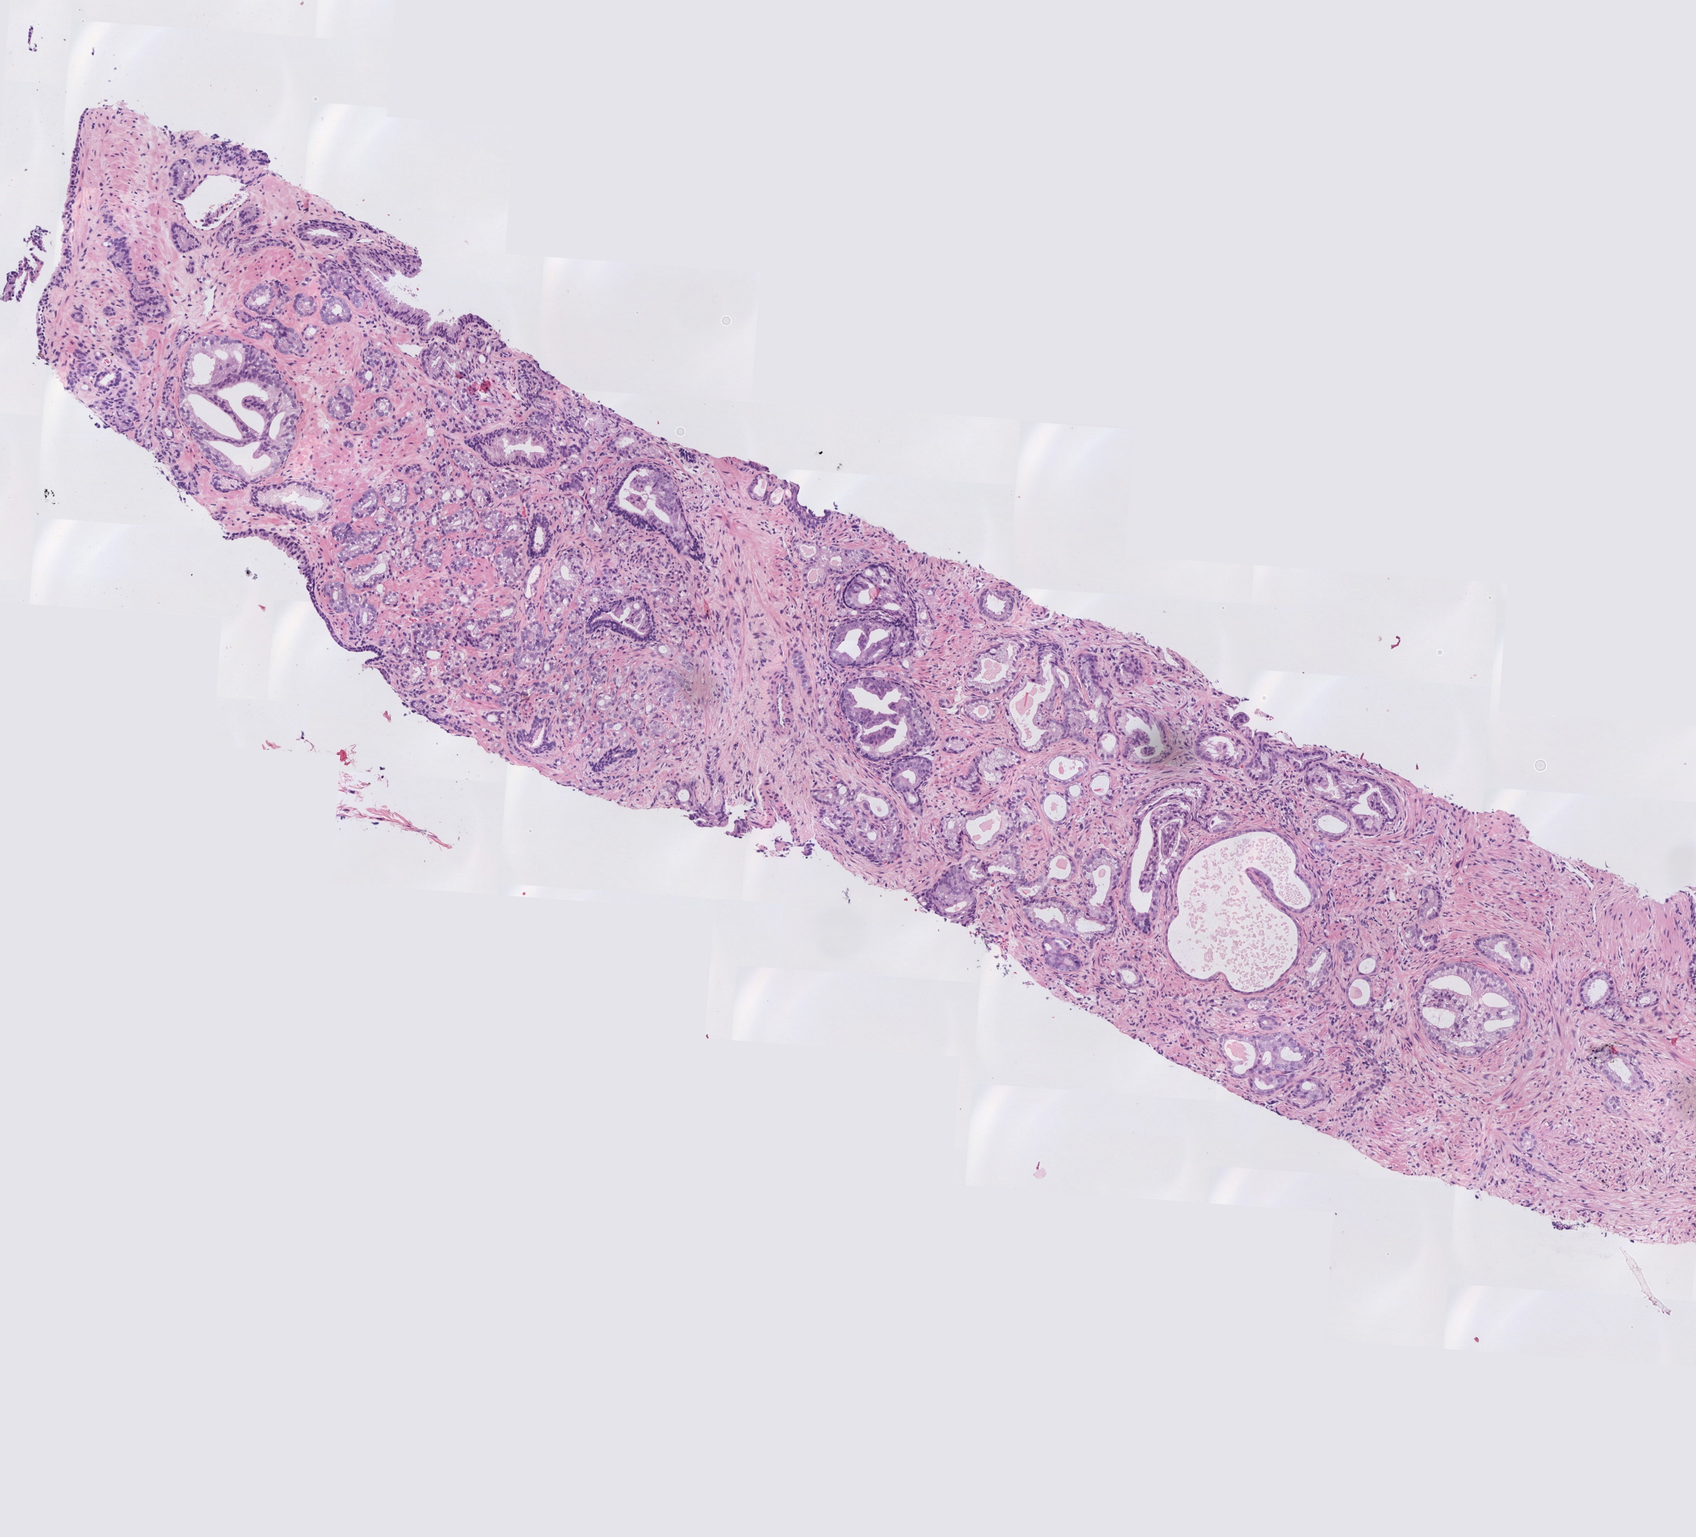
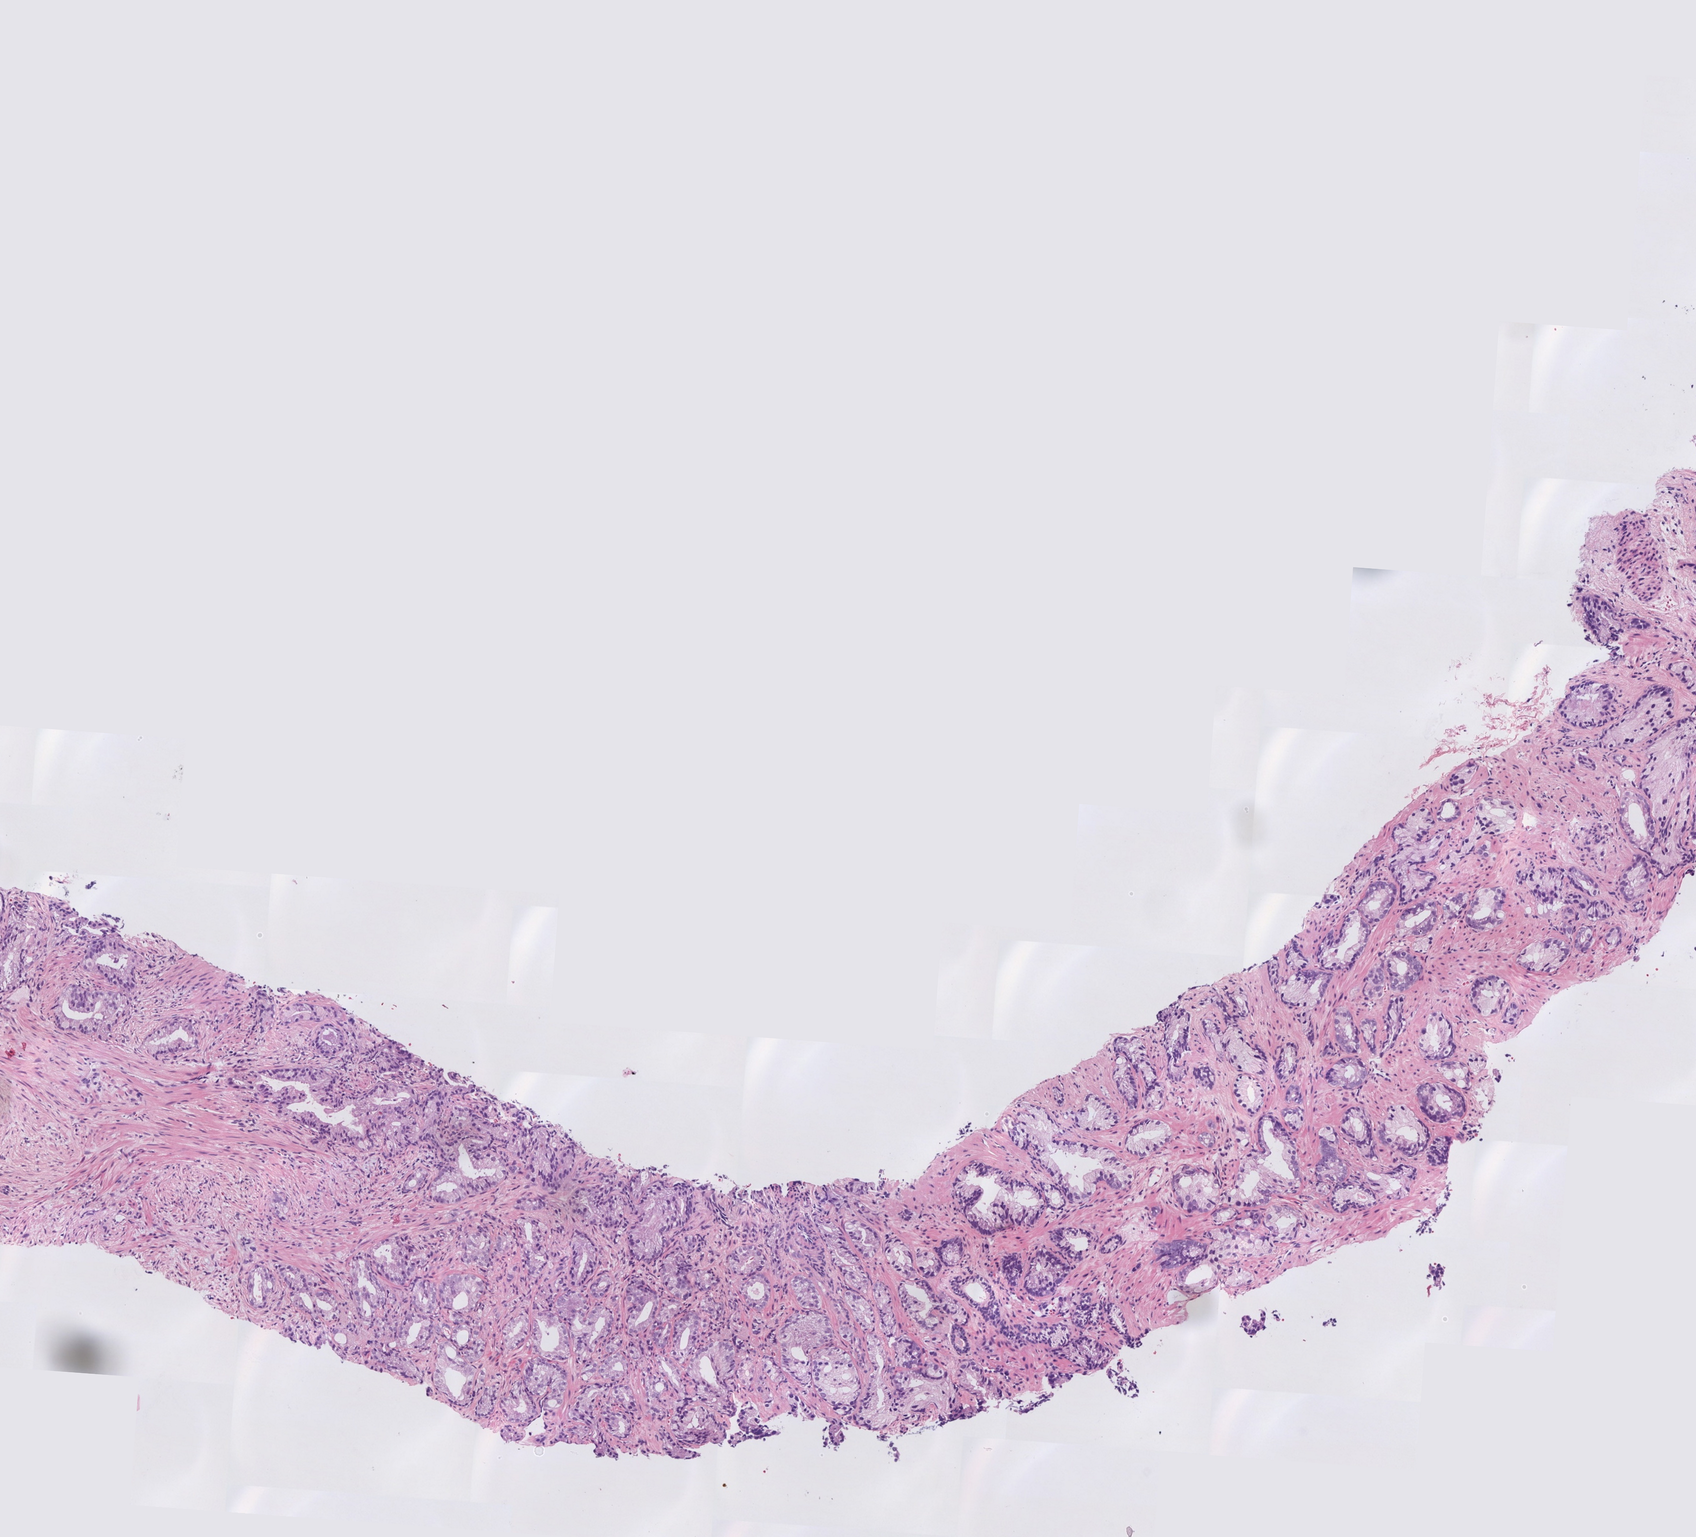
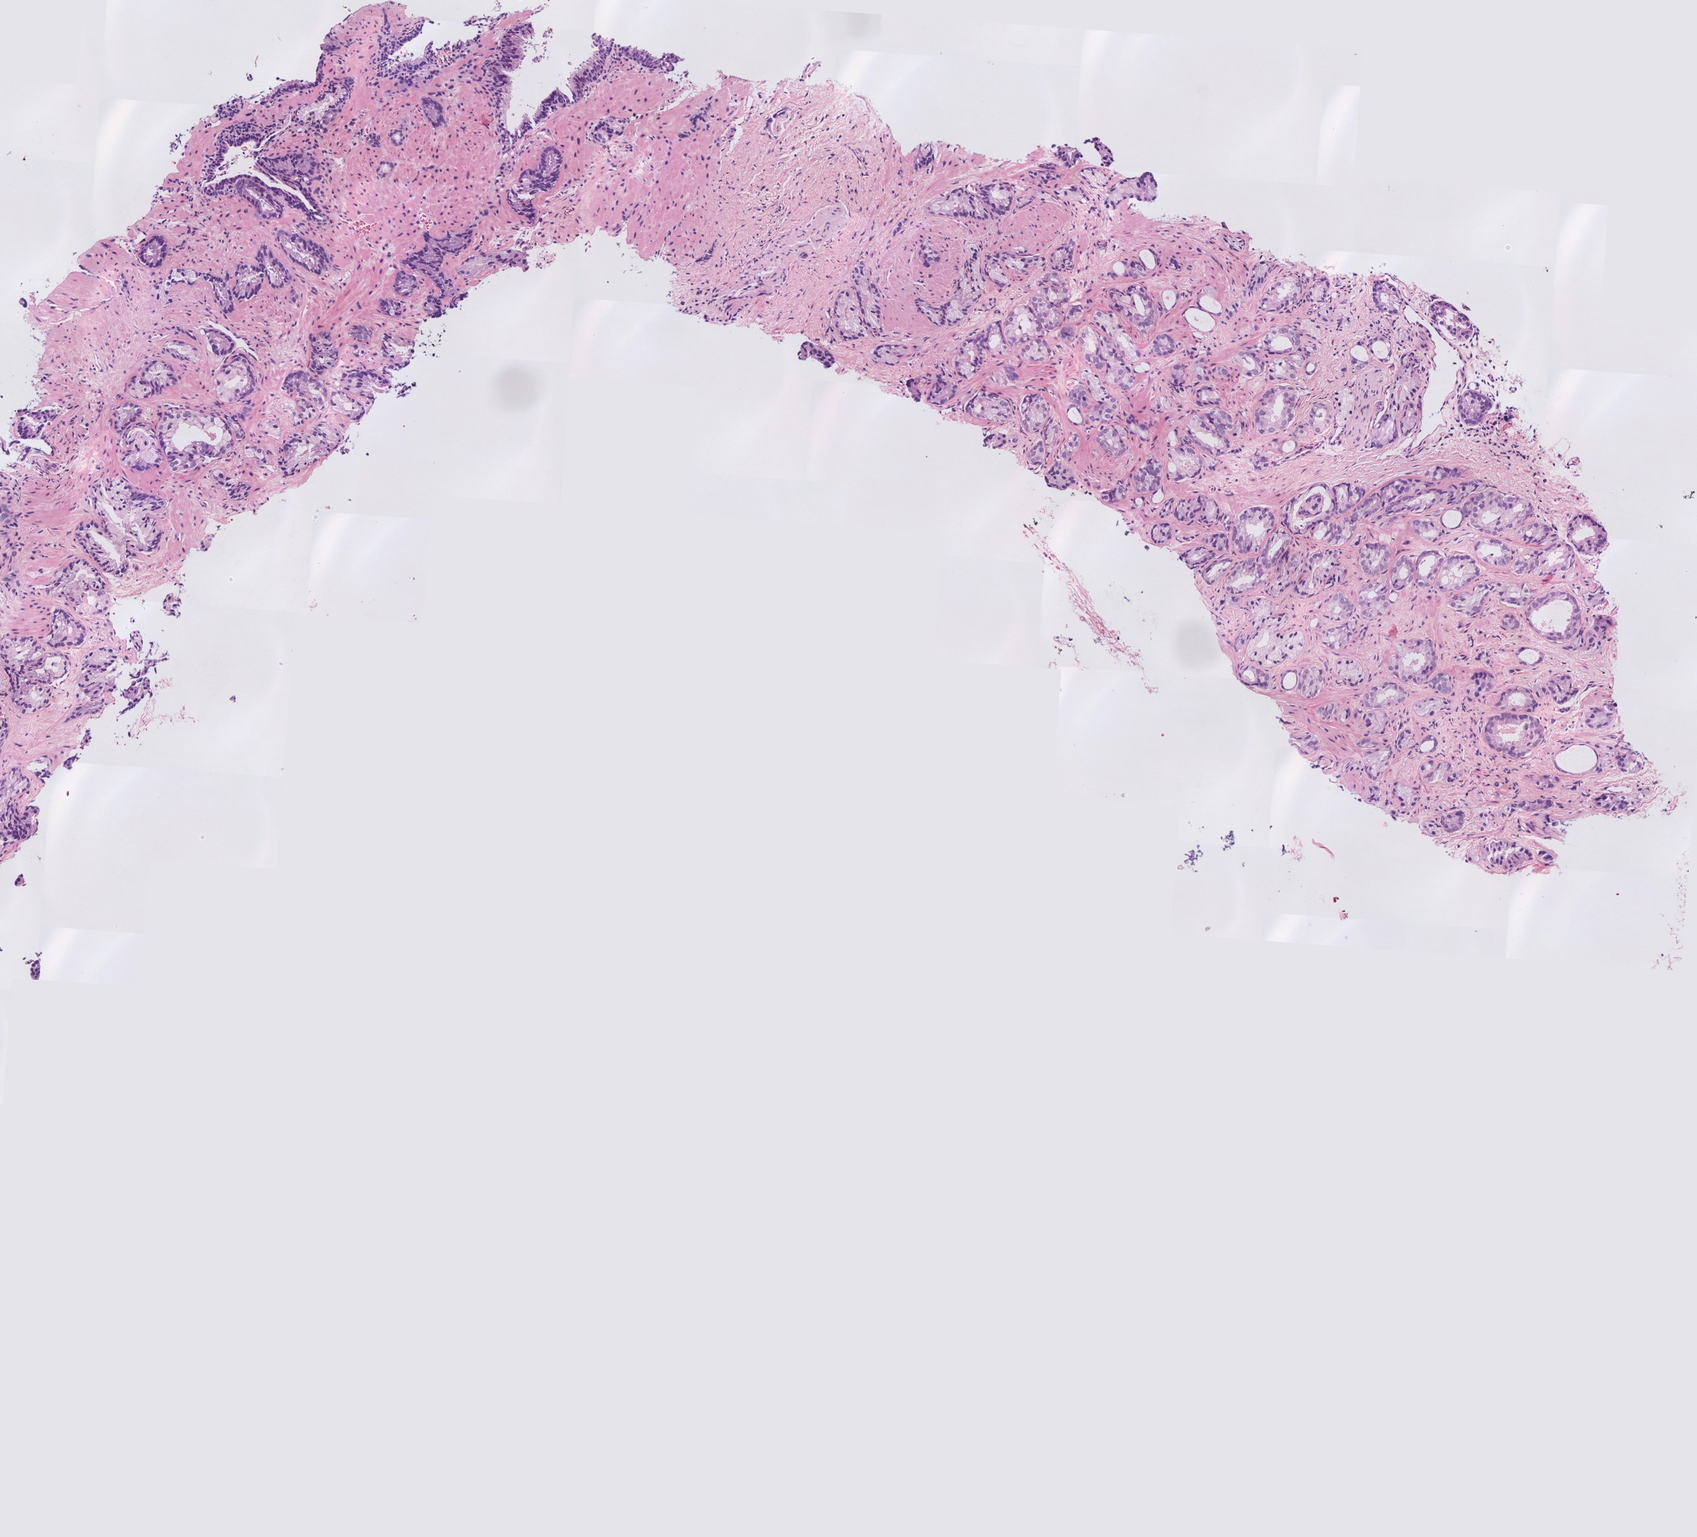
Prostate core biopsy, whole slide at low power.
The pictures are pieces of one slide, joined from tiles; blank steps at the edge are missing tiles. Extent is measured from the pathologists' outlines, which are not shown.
Adenocarcinoma of the prostate. The tumor in these pieces is Gleason patterns 3 and 4 and involves about 55% of the tissue.
The biopsy was reported as Gleason score 4+3=7, grade group 3.
Cribriform pattern 4 is present.